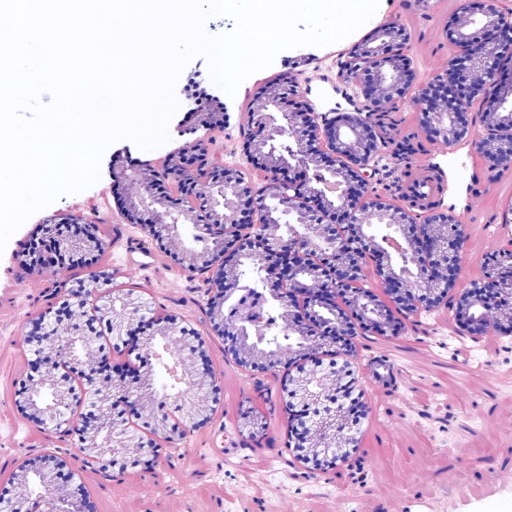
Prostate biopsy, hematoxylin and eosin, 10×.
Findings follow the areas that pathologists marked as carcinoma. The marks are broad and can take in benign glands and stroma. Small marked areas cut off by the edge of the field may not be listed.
Prostatic adenocarcinoma, Gleason pattern 3 in about 85% of the tissue.